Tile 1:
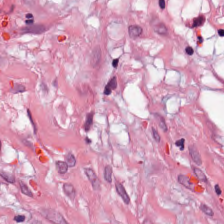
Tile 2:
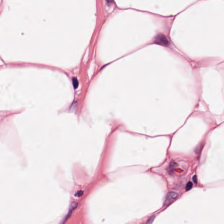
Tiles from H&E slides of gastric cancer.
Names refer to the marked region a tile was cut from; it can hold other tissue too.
Tile 1: stroma.
Tile 2: adipose tissue.